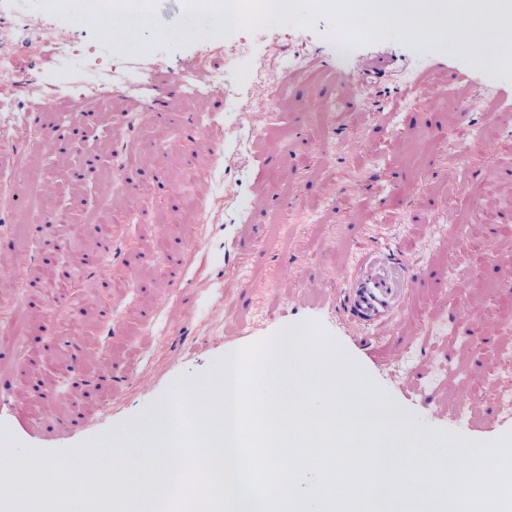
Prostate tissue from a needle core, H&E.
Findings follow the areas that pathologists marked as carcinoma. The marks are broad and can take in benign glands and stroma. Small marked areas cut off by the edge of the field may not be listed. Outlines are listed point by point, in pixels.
Benign prostatic tissue; no carcinoma.